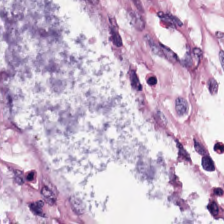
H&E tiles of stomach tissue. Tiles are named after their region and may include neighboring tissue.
Tissue type: mucus.
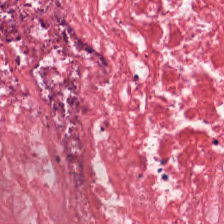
Tissue type: debris.
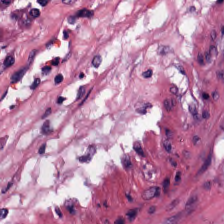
Tissue type: stroma.
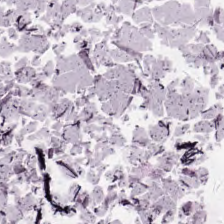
Tissue type: debris.
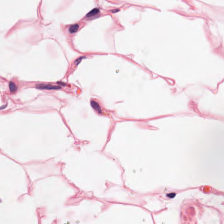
Tissue type: adipose tissue.
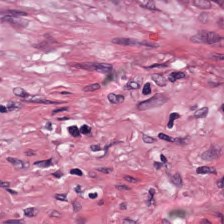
Tissue type: stroma.